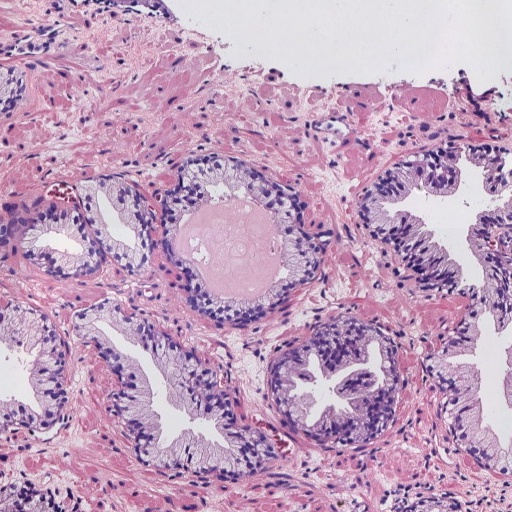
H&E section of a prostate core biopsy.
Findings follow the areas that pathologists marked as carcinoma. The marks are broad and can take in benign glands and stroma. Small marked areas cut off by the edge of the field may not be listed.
Benign prostatic tissue; no carcinoma.